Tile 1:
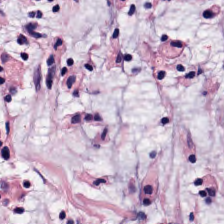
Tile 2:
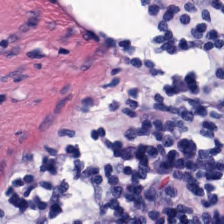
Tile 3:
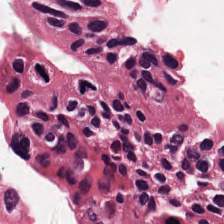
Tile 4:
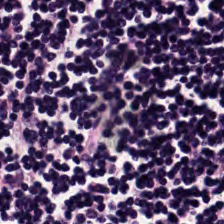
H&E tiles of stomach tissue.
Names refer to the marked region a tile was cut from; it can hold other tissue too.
Tile 1: mucin.
Tile 2: lymphocyte aggregate.
Tile 3: tumor epithelium.
Tile 4: lymphocyte aggregate.